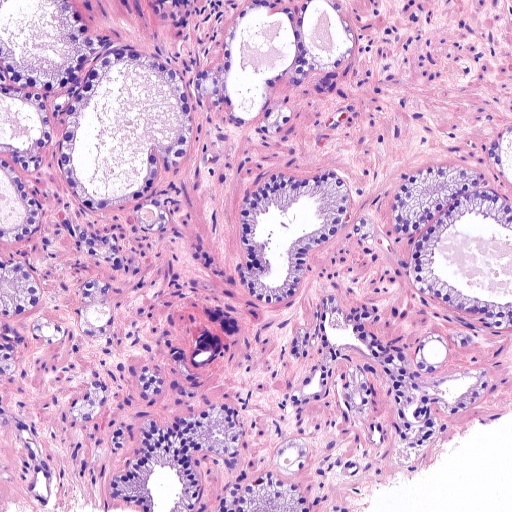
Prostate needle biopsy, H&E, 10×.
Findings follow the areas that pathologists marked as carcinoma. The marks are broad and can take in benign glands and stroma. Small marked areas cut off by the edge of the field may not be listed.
Diagnosis: adenocarcinoma of the prostate
Gleason pattern 3: about 30% of the tissue